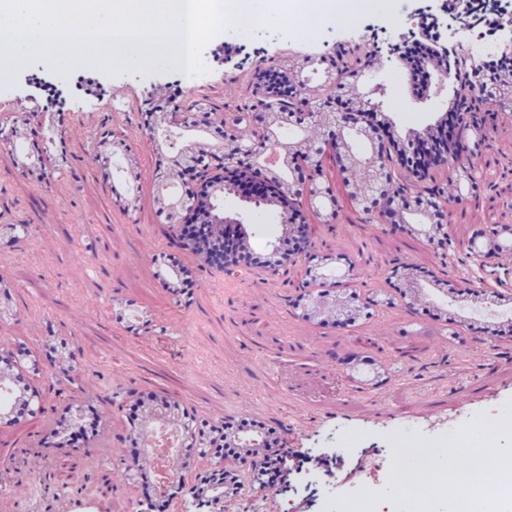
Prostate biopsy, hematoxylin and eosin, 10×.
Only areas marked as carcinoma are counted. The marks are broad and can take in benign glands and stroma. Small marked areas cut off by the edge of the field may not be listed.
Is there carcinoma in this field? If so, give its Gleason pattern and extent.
Yes: prostatic adenocarcinoma, Gleason pattern 4.
Pattern 4 in about 60% of the tissue.
No cribriform glands.